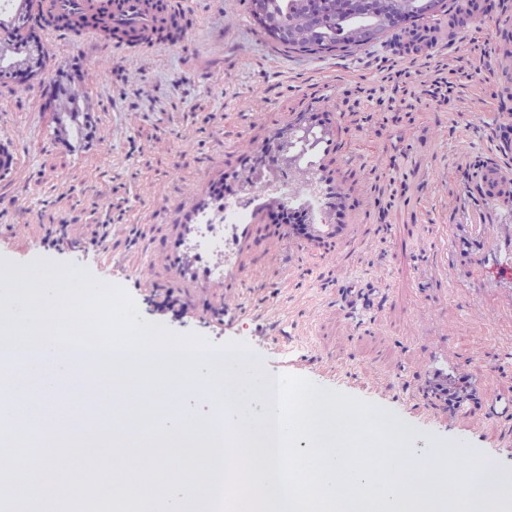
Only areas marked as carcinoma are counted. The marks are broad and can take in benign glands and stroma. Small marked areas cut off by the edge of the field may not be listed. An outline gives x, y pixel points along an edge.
H&E section of a prostate core biopsy.
Diagnosis: prostatic adenocarcinoma
Gleason pattern 3: about 15% of the tissue
Gleason pattern 4: under 5% of the tissue
Pattern 3:
0,0 0,83 24,85 44,73 45,148 80,163 87,161 95,132 95,107 87,77 75,60 51,54 43,37 29,25 35,0
335,112 324,105 306,105 194,197 180,218 173,245 176,269 184,281 207,290 223,289 268,216 290,225 311,243 329,244 343,235 352,220 349,193 333,179 333,152 342,134
427,377 427,391 443,402 447,414 453,418 473,419 480,416 510,415 511,418 508,419 501,443 504,449 511,453 511,407 492,404 471,376 455,366 448,366
Pattern 4:
249,24 282,45 333,49 440,15 457,0 244,0